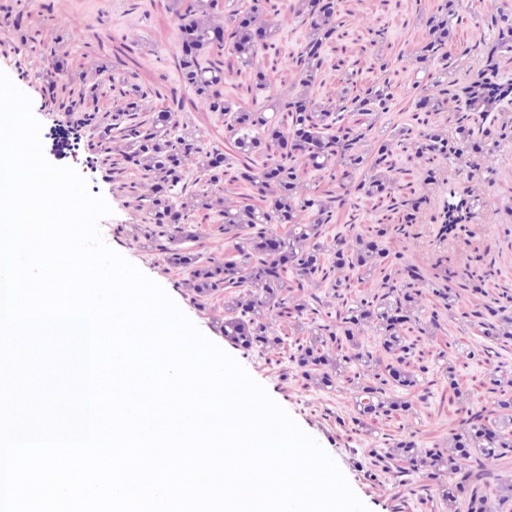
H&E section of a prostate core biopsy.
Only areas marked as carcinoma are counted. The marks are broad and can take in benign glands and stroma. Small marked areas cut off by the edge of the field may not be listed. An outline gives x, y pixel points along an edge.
Adenocarcinoma of the prostate, Gleason pattern 5 in nearly all of the tissue.
Pattern 5:
0,0 0,67 99,176 109,235 373,511 511,511 511,0